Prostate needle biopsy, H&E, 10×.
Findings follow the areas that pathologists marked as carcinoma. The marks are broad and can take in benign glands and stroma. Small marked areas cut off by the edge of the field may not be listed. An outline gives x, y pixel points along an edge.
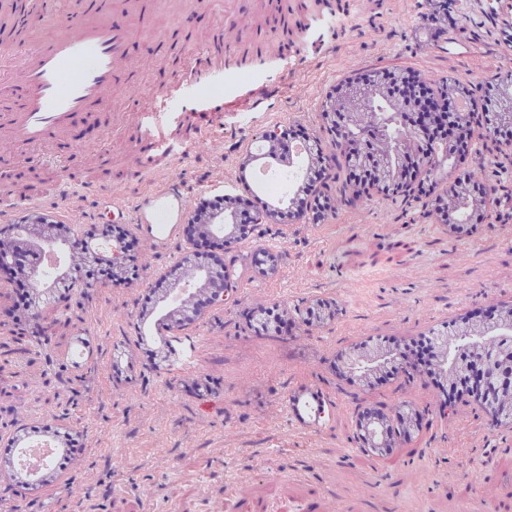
Prostatic adenocarcinoma, Gleason pattern 3 in about 20% and pattern 4 in about 15% of the tissue.
Pattern 3:
71,401 66,401 64,428 39,422 20,426 8,434 2,448 2,476 9,486 23,491 53,486 72,469 83,447 79,438 69,431
325,146 291,119 257,137 235,172 235,181 248,198 202,200 183,227 191,252 152,280 128,316 126,334 110,346 105,366 97,359 87,331 67,335 62,357 70,377 93,362 111,375 115,389 125,392 138,383 138,360 168,375 189,367 197,343 178,332 194,326 234,293 236,276 247,273 270,282 278,275 274,247 255,242 256,229 270,223 307,224 314,234 327,223 329,200 319,187 327,168
511,302 437,318 407,338 356,337 326,360 330,383 306,378 288,388 288,415 312,431 329,408 346,416 353,452 375,462 419,445 433,417 464,398 485,422 511,429
469,168 450,181 433,201 434,223 440,231 450,236 465,237 474,234 491,210 491,196 487,187
Pattern 4:
0,222 1,318 13,326 38,318 80,289 130,285 141,271 135,237 107,217 93,217 79,230 36,213
343,311 336,298 327,296 295,298 280,308 260,305 248,315 245,332 253,338 287,343 297,340 308,331 319,329 323,332 340,320
511,72 467,85 433,66 396,60 336,78 321,94 317,114 343,160 337,190 342,208 357,211 375,192 387,199 409,192 419,203 436,197 469,158 475,131 509,149